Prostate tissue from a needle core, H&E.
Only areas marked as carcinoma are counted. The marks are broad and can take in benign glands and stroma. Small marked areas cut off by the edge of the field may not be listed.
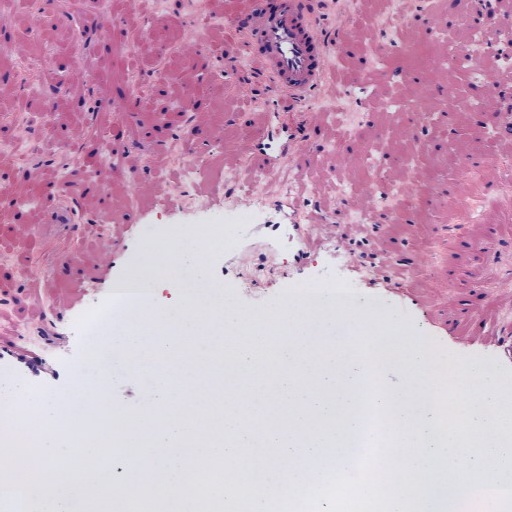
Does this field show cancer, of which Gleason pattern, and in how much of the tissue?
Benign prostatic tissue; no carcinoma.